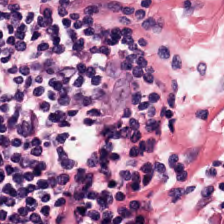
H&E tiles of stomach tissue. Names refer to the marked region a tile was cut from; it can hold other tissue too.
Tissue type: lymphocyte aggregate.
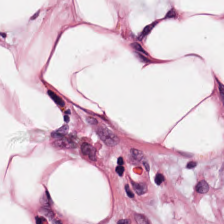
Tissue type: adipose tissue.
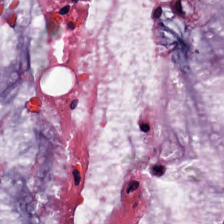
Tissue type: mucus.
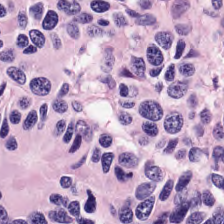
Tissue type: tumor epithelium.
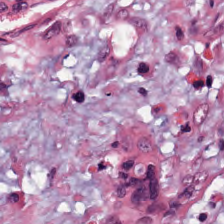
Tissue type: mucus.
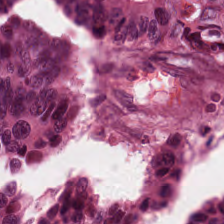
Tissue type: tumor epithelium.